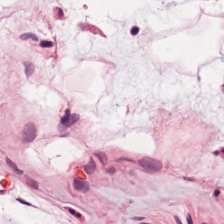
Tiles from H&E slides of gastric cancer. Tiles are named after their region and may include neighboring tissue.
Tissue type: mucin.
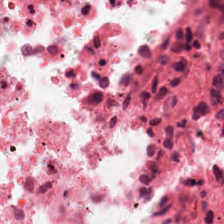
Tissue type: debris.
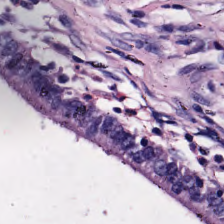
Tissue type: normal gastric mucosa.
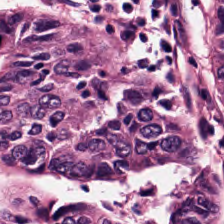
Tissue type: tumor epithelium.
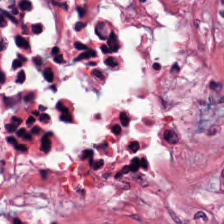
Tissue type: debris.
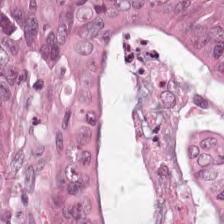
Tissue type: tumor epithelium.